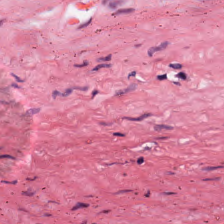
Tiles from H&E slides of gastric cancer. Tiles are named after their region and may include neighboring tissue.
Tissue type: muscle.